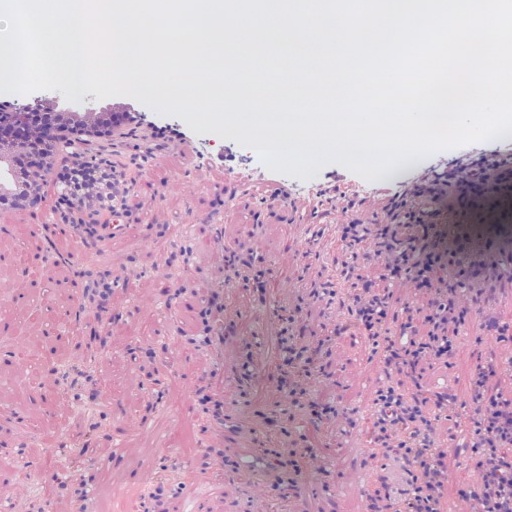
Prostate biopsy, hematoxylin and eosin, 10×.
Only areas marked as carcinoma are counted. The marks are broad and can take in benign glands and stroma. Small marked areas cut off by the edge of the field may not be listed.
No carcinoma. Benign prostate.